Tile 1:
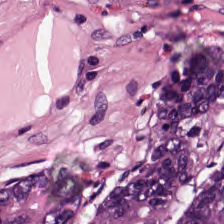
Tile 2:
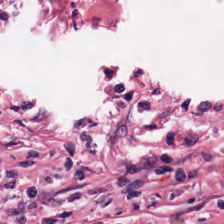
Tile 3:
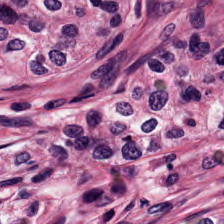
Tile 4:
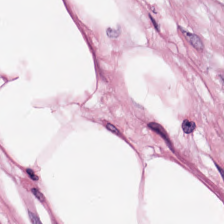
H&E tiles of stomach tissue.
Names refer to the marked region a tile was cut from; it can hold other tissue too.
Tile 1: tumor epithelium.
Tile 2: stroma.
Tile 3: tumor epithelium.
Tile 4: adipose tissue.